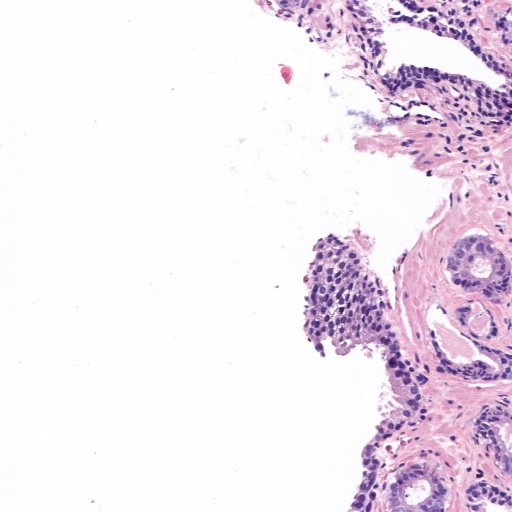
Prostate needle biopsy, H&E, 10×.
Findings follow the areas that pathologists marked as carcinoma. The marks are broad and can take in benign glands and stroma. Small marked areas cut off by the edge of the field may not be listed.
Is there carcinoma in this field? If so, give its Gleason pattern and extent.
Yes: prostatic adenocarcinoma, Gleason pattern 3.
Pattern 3 in about 20% of the tissue.